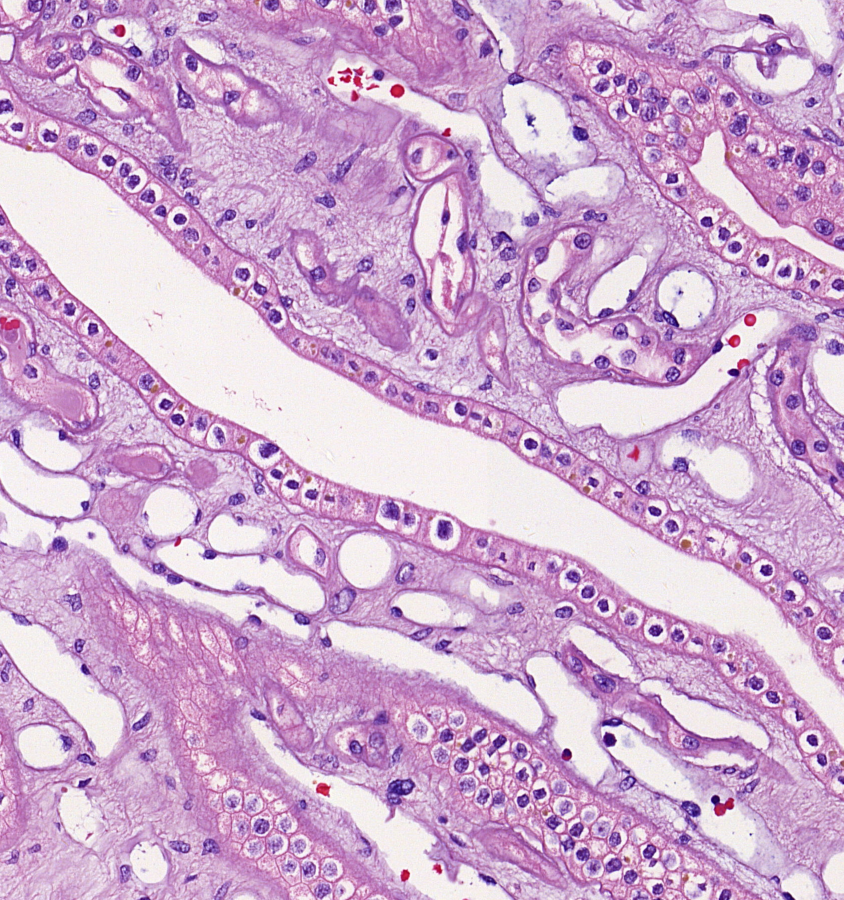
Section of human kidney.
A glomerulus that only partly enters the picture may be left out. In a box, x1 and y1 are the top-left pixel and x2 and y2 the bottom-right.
This field holds no glomerulus.